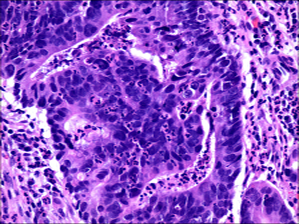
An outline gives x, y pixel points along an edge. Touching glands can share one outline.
H&E section of a colorectal biopsy at high power.
Impression: adenocarcinoma.
Tumor:
(0, 0) (0, 76) (14, 76) (24, 107) (46, 110) (85, 223) (226, 214) (244, 83) (206, 29) (203, 0) (90, 0) (84, 16) (81, 0)
(242, 195) (240, 223) (294, 223) (279, 193) (267, 182) (250, 185)